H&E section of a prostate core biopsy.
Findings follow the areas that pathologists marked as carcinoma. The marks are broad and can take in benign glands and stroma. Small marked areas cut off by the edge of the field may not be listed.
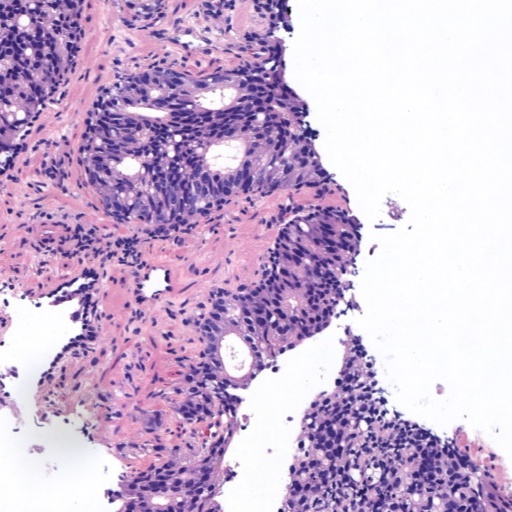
Adenocarcinoma, Gleason pattern 5 in about 20% and pattern 4 in about 5% of the tissue.